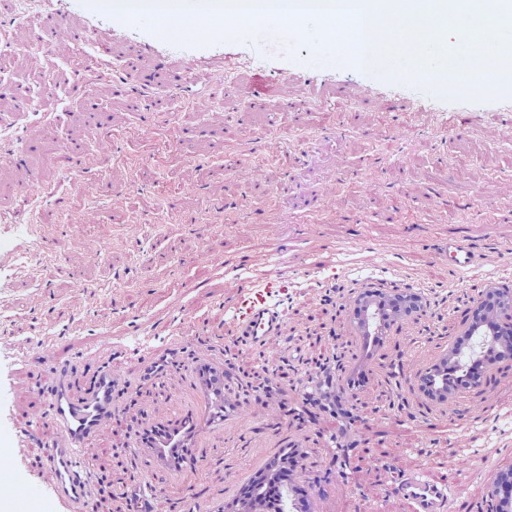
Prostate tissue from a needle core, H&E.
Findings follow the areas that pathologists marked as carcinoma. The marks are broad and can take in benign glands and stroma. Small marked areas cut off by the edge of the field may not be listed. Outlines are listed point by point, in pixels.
No carcinoma. Benign prostate.